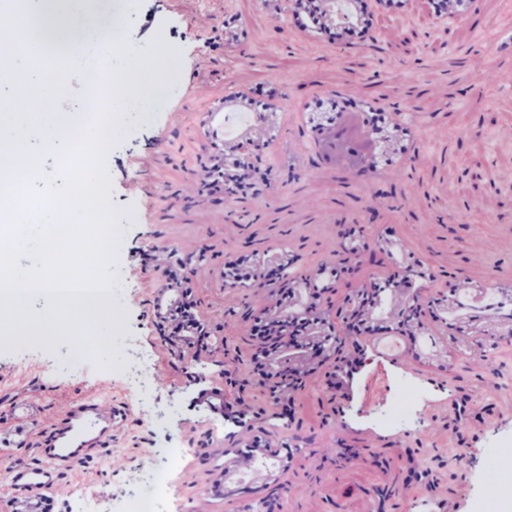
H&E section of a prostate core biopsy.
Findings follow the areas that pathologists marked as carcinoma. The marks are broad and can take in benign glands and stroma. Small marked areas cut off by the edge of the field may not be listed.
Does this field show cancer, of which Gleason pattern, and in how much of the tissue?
Yes: prostatic adenocarcinoma, Gleason pattern 4.
Pattern 4 in about 40% of the tissue.
No cribriform glands.